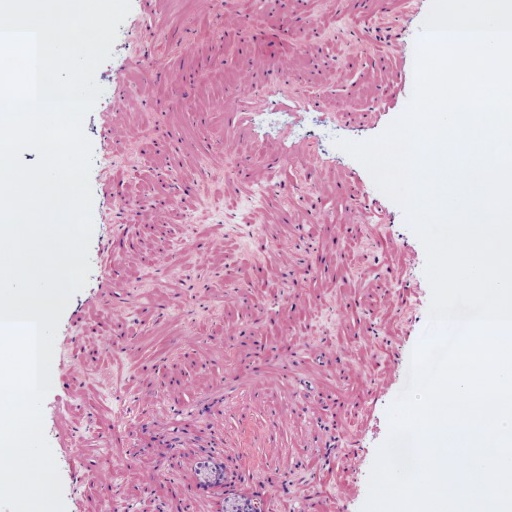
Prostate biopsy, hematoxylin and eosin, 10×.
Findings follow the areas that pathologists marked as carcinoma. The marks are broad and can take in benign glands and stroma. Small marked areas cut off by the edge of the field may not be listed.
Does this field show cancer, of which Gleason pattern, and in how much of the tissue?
No carcinoma. Benign prostate.